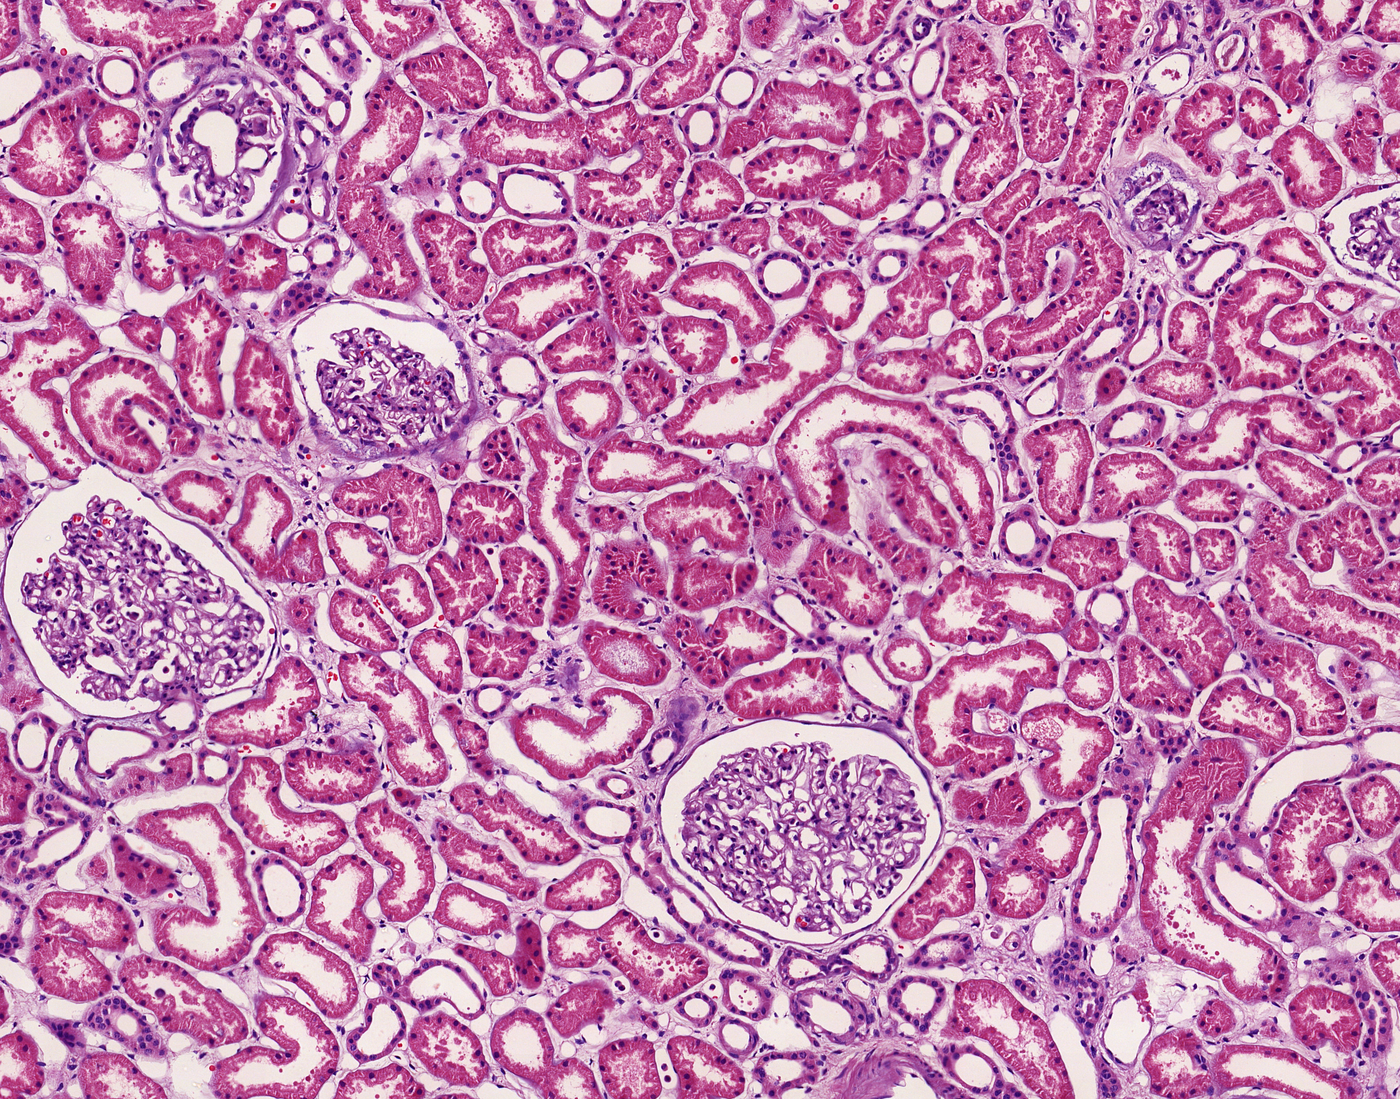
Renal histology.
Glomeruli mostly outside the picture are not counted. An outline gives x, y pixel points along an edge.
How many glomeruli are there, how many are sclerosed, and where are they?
5 glomeruli, none sclerosed.
Normal:
- (56, 466) (0, 543) (0, 634) (17, 673) (65, 711) (119, 732) (180, 726) (257, 684) (279, 629) (260, 574) (116, 468) (cut by the edge)
- (215, 68) (170, 103) (147, 158) (170, 211) (225, 233) (278, 198) (286, 136) (272, 81)
- (271, 326) (277, 384) (308, 436) (361, 462) (419, 463) (469, 433) (478, 374) (446, 323) (321, 299)
- (916, 742) (867, 713) (698, 736) (658, 775) (654, 831) (676, 884) (723, 924) (827, 959) (929, 903) (954, 855) (947, 789)
- (1203, 166) (1158, 149) (1115, 171) (1109, 218) (1141, 254) (1177, 250) (1206, 217)